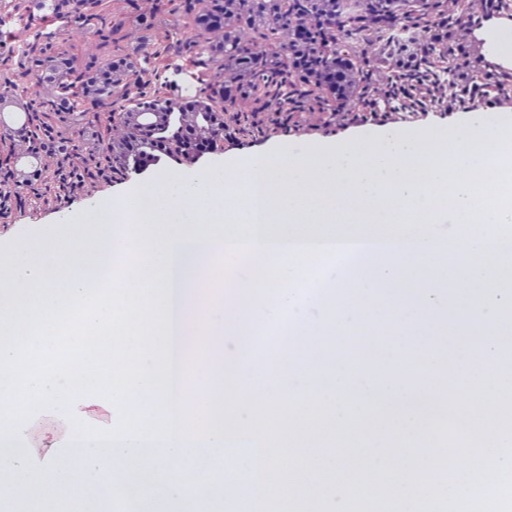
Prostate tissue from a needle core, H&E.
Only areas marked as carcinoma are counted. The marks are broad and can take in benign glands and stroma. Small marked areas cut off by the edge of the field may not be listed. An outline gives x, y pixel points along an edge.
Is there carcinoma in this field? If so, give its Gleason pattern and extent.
Yes: prostatic adenocarcinoma, Gleason pattern 4.
Pattern 4 in nearly all of the tissue.
No cribriform glands.
Pattern 4:
0,224 136,153 349,131 478,95 469,20 511,19 511,0 0,0